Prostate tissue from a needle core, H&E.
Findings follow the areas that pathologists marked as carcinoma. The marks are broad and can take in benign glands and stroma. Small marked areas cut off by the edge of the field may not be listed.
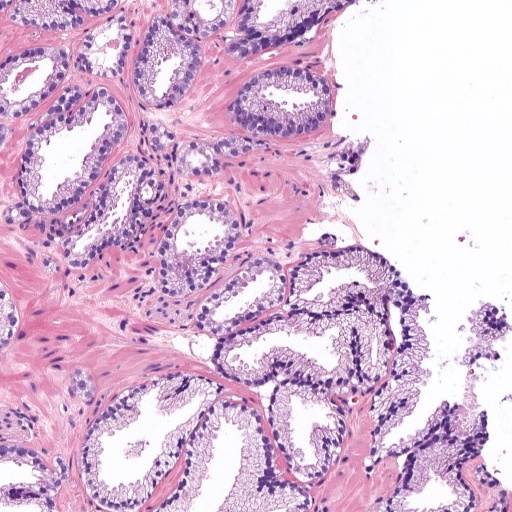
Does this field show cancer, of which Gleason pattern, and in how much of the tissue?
Yes: adenocarcinoma, Gleason pattern 3.
Pattern 3 in nearly all of the tissue.